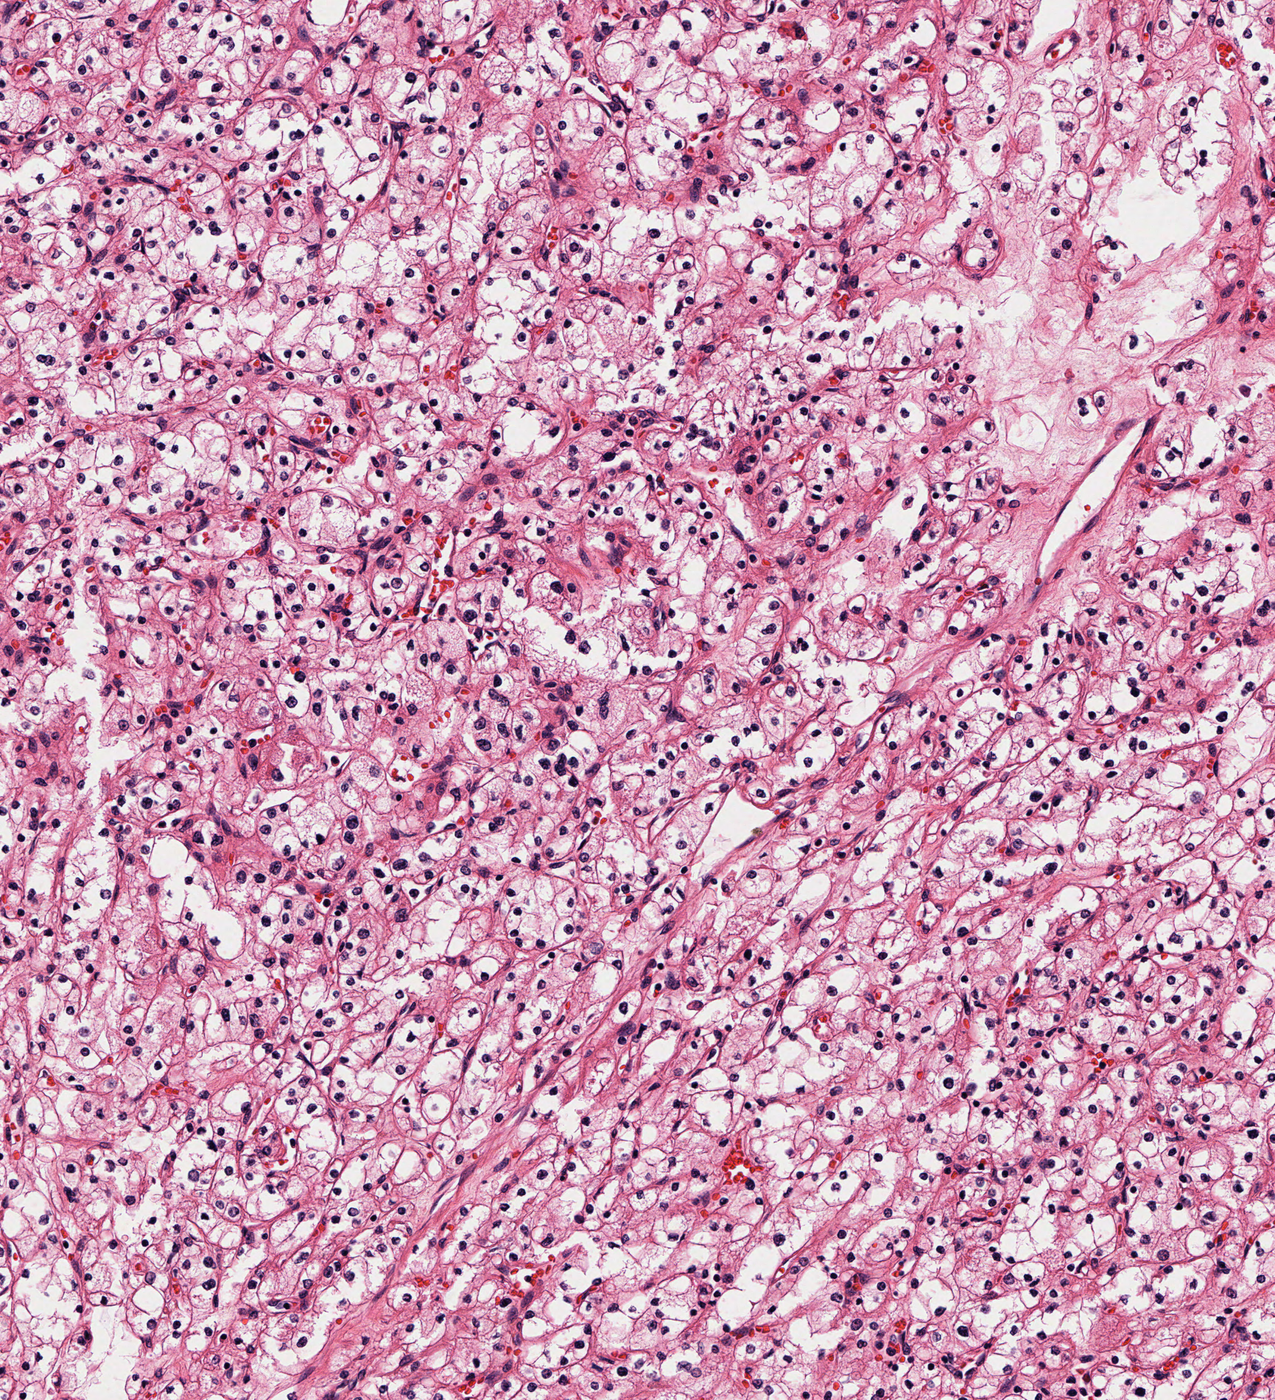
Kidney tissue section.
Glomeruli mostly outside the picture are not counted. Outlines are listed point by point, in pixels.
This field holds no glomerulus.